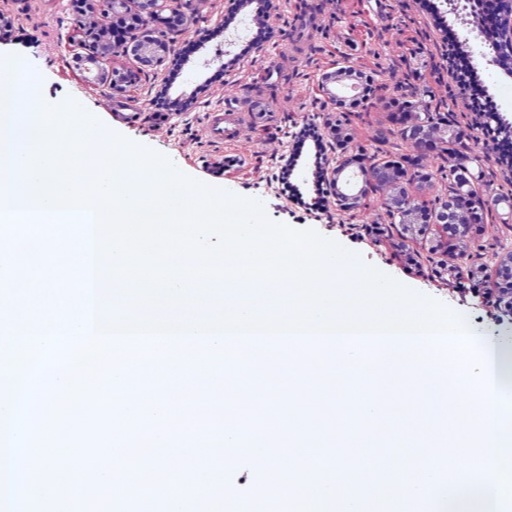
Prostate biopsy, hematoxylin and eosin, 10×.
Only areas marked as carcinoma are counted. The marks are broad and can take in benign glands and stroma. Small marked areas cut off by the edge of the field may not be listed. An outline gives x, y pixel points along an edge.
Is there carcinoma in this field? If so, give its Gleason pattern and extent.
Yes: adenocarcinoma of the prostate, Gleason patterns 4 and 3.
Pattern 4 in about 25% and pattern 3 in under 5% of the tissue.
Cribriform pattern: absent.
Pattern 4:
410,50 401,58 400,97 371,174 385,206 385,240 428,284 511,329 511,193 451,115 429,53
Pattern 3:
320,71 316,86 323,99 335,108 351,110 365,106 376,93 376,82 371,72 359,64 341,62
360,155 343,160 336,166 331,175 331,192 336,200 341,203 354,204 367,197 371,190 370,174 368,173 370,171 365,159